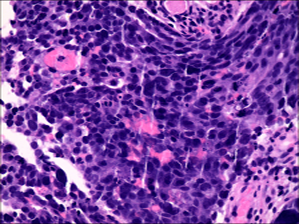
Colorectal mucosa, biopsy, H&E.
Impression: adenocarcinoma.